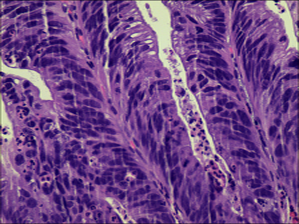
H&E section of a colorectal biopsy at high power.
The findings are those of high-grade intraepithelial neoplasia.